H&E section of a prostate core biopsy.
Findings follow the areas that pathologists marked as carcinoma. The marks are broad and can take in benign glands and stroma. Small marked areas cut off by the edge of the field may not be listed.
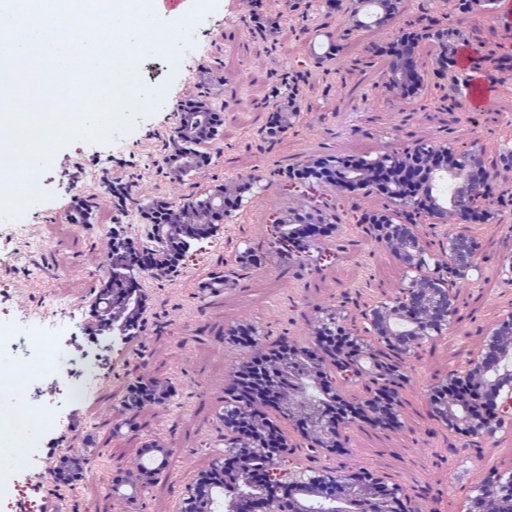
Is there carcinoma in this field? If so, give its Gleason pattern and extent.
Yes: prostatic adenocarcinoma, Gleason pattern 4.
Pattern 4 in about 5% of the tissue.